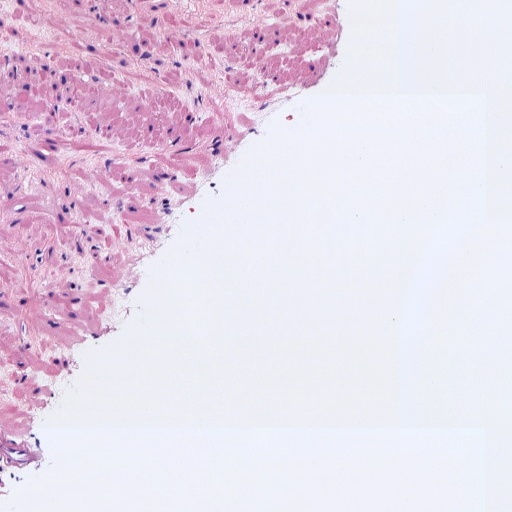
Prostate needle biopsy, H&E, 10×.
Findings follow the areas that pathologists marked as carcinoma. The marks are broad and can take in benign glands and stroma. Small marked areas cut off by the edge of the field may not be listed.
Benign prostatic tissue; no carcinoma.